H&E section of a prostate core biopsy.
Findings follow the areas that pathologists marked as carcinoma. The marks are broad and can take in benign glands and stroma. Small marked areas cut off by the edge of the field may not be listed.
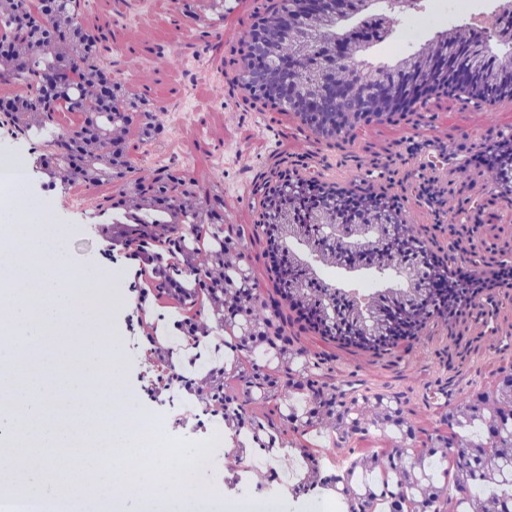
Adenocarcinoma, Gleason pattern 4 in about 45% of the tissue.
No cribriform glands.